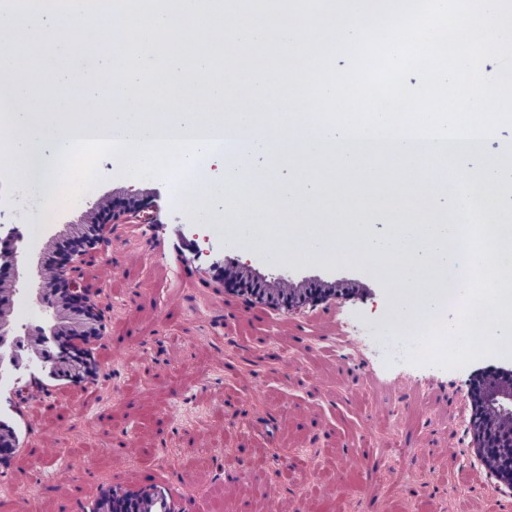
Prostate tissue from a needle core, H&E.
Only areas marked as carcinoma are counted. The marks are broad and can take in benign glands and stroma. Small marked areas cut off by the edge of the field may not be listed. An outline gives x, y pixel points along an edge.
No carcinoma. Benign prostate.